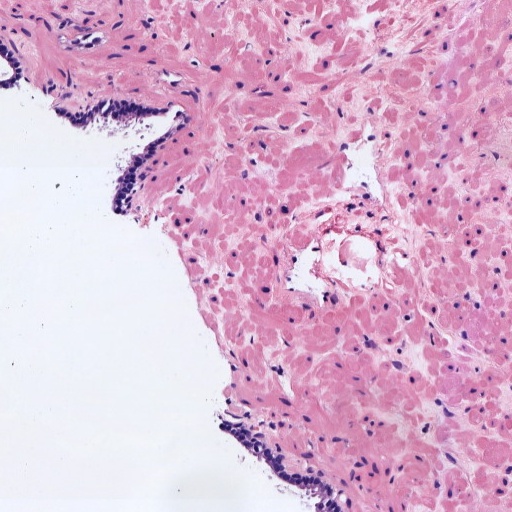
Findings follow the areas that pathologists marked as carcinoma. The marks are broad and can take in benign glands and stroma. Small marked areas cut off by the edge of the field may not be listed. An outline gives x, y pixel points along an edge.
Prostate needle biopsy, H&E, 10×.
No carcinoma. Benign prostate.